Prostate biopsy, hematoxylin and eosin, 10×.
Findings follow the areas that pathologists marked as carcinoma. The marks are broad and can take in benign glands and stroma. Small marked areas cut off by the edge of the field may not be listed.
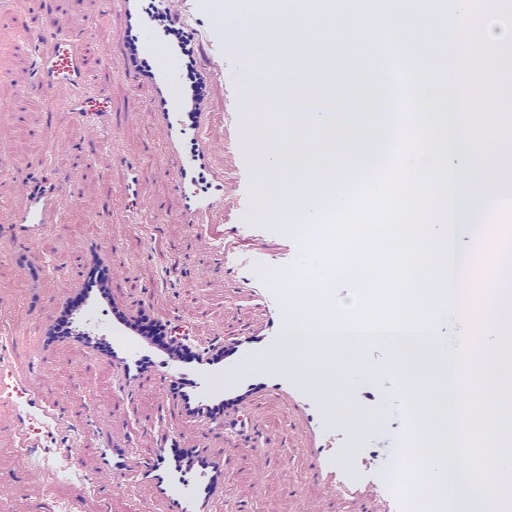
No carcinoma. Benign prostate.